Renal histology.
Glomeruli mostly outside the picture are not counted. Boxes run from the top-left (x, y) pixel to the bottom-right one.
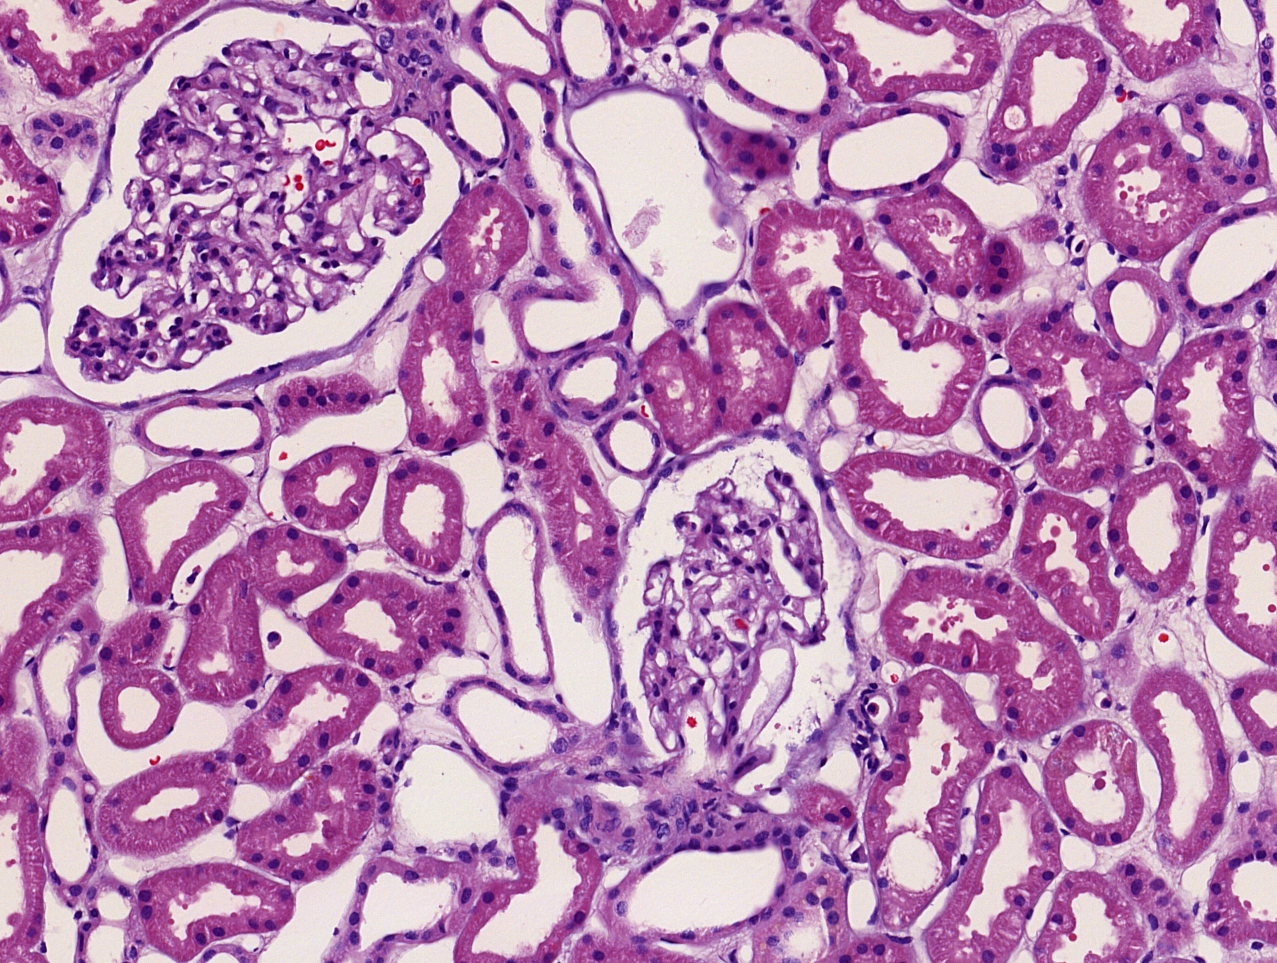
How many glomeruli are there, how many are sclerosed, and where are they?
2 glomeruli, none sclerosed.
Normal:
- (19, 0) to (468, 426) (cut by the edge)
- (604, 427) to (869, 783)